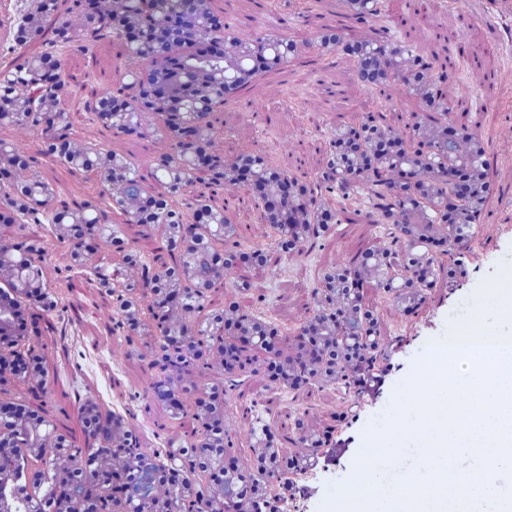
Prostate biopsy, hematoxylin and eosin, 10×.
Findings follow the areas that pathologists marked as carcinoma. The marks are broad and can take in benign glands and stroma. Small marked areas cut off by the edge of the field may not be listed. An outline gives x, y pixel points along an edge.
Adenocarcinoma of the prostate, Gleason pattern 4 in nearly all of the tissue.
No cribriform glands.
Pattern 4:
0,0 0,511 311,511 511,236 511,0